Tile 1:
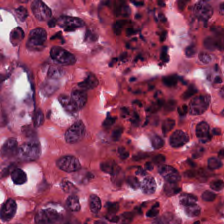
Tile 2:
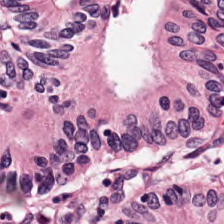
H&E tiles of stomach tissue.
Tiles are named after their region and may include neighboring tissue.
Tile 1: tumor epithelium.
Tile 2: tumor epithelium.